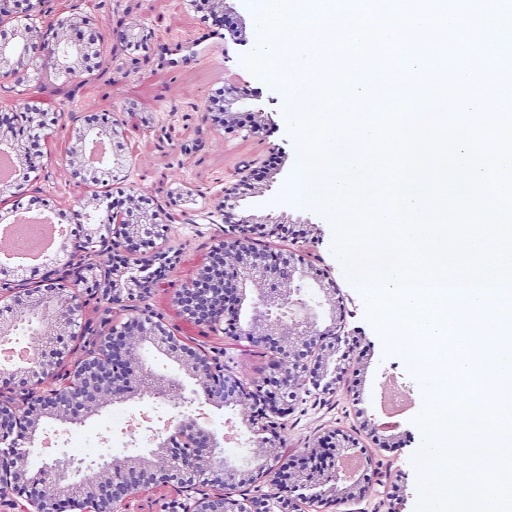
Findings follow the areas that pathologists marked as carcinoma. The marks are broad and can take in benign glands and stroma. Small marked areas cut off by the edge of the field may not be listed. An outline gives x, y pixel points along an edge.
H&E section of a prostate core biopsy.
Diagnosis: adenocarcinoma
Gleason pattern 3: nearly all of the tissue
Pattern 3:
0,0 0,511 408,511 415,389 393,359 366,406 377,344 326,229 242,210 291,154 280,100 234,69 237,0